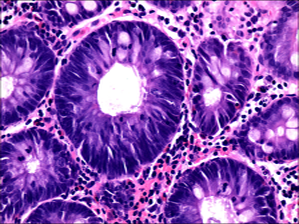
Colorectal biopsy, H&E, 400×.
Diagnosis: low-grade dysplasia (intraepithelial neoplasia).